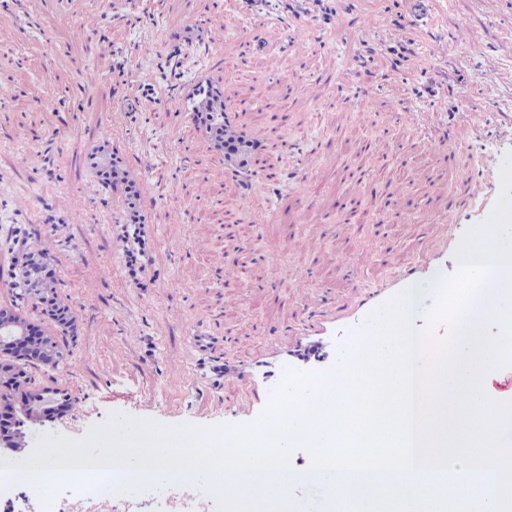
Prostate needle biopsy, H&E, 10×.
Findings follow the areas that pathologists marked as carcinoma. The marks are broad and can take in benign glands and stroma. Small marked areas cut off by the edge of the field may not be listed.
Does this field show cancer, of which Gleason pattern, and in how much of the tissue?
Yes: adenocarcinoma of the prostate, Gleason pattern 4.
Pattern 4 in about 20% of the tissue.
No cribriform glands.